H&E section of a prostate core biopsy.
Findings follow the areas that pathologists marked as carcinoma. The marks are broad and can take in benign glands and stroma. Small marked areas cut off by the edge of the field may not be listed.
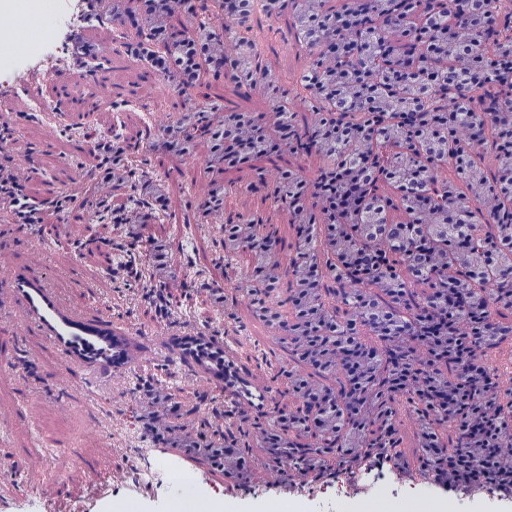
Prostatic adenocarcinoma, Gleason pattern 5 in about 70% of the tissue.